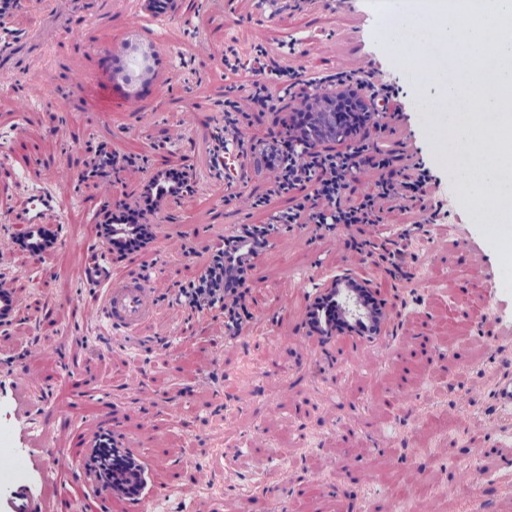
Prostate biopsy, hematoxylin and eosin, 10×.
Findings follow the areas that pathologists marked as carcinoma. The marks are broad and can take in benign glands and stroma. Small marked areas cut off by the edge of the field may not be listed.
Benign prostatic tissue; no carcinoma.